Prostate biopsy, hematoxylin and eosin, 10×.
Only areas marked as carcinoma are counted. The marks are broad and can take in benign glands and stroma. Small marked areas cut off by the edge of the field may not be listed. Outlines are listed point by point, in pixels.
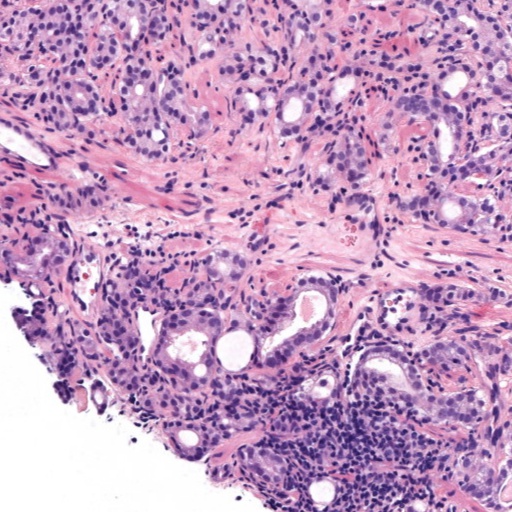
Diagnosis: adenocarcinoma of the prostate
Gleason pattern 4: about 40% of the tissue
Cribriform pattern: absent.
Pattern 4:
(0, 0) (0, 250) (14, 190) (53, 176) (77, 147) (117, 166) (158, 157) (168, 95) (188, 75) (207, 78) (230, 144) (325, 206) (356, 206) (388, 173) (374, 61) (406, 0)
(357, 351) (354, 371) (364, 388) (459, 437) (448, 473) (458, 500) (480, 511) (511, 511) (511, 354) (477, 331) (452, 338) (436, 332) (405, 351) (385, 345)
(411, 0) (415, 10) (444, 25) (473, 56) (470, 64) (435, 70) (426, 95) (402, 89) (387, 100) (394, 114) (430, 123) (419, 148) (427, 188) (412, 200) (390, 201) (389, 212) (402, 222) (457, 237) (508, 237) (511, 0) (502, 1) (494, 14) (472, 0) (452, 0) (447, 5) (440, 0)